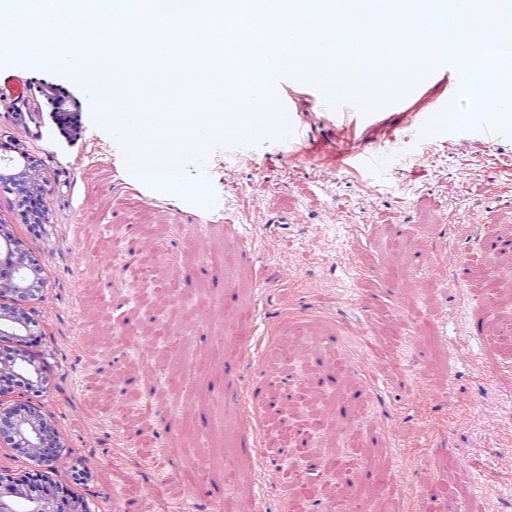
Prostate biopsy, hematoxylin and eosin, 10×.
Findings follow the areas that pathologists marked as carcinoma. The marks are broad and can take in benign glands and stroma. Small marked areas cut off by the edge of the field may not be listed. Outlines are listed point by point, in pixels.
Prostatic adenocarcinoma, Gleason pattern 3 in about 15% of the tissue.
Pattern 3:
(0, 96) (0, 511) (88, 511) (61, 447) (67, 180) (47, 135)